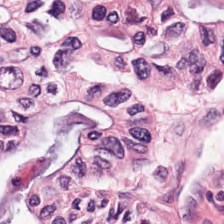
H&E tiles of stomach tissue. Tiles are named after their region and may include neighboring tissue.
Tissue class: tumor epithelium.
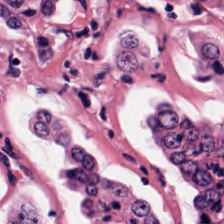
Tissue class: tumor epithelium.
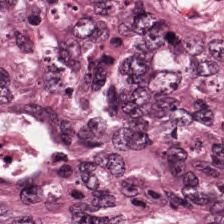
Tissue class: tumor epithelium.
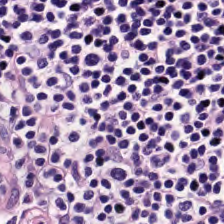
Tissue class: lymphocyte aggregate.